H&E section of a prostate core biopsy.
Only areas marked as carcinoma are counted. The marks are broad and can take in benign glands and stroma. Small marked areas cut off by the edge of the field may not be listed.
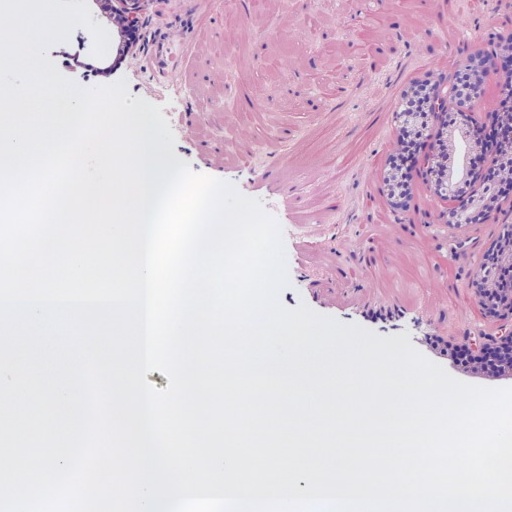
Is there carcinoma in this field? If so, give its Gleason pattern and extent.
No carcinoma. Benign prostate.